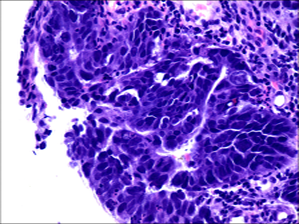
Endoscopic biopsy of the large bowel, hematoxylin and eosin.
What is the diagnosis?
Colorectal adenocarcinoma.